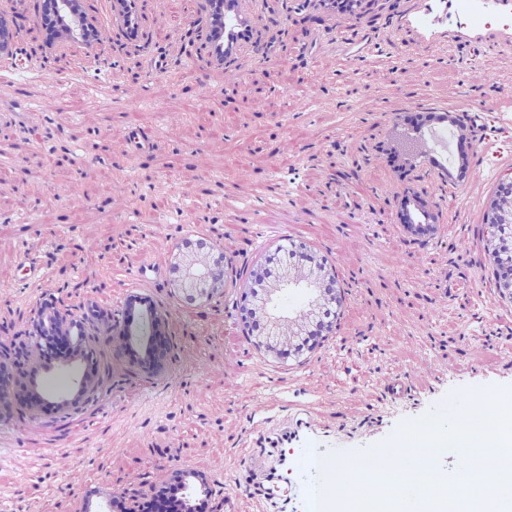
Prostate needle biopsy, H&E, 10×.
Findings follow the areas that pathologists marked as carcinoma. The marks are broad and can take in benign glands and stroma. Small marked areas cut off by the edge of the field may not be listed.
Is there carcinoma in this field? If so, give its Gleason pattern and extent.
Benign prostatic tissue; no carcinoma.